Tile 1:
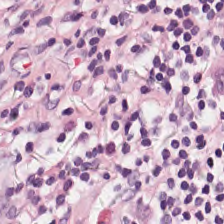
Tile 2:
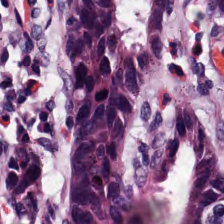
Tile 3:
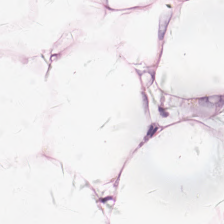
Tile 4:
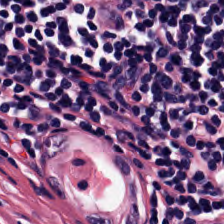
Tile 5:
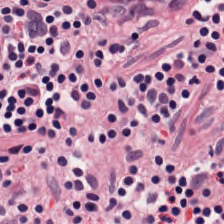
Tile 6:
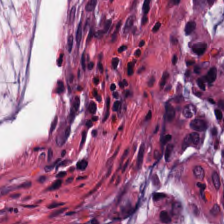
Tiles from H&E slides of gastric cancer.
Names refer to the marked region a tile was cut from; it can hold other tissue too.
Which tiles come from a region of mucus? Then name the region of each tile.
None of them.
Tile 1: lymphocyte aggregate.
Tile 2: tumor epithelium.
Tile 3: adipose tissue.
Tile 4: lymphocyte aggregate.
Tile 5: lymphocyte aggregate.
Tile 6: stroma.